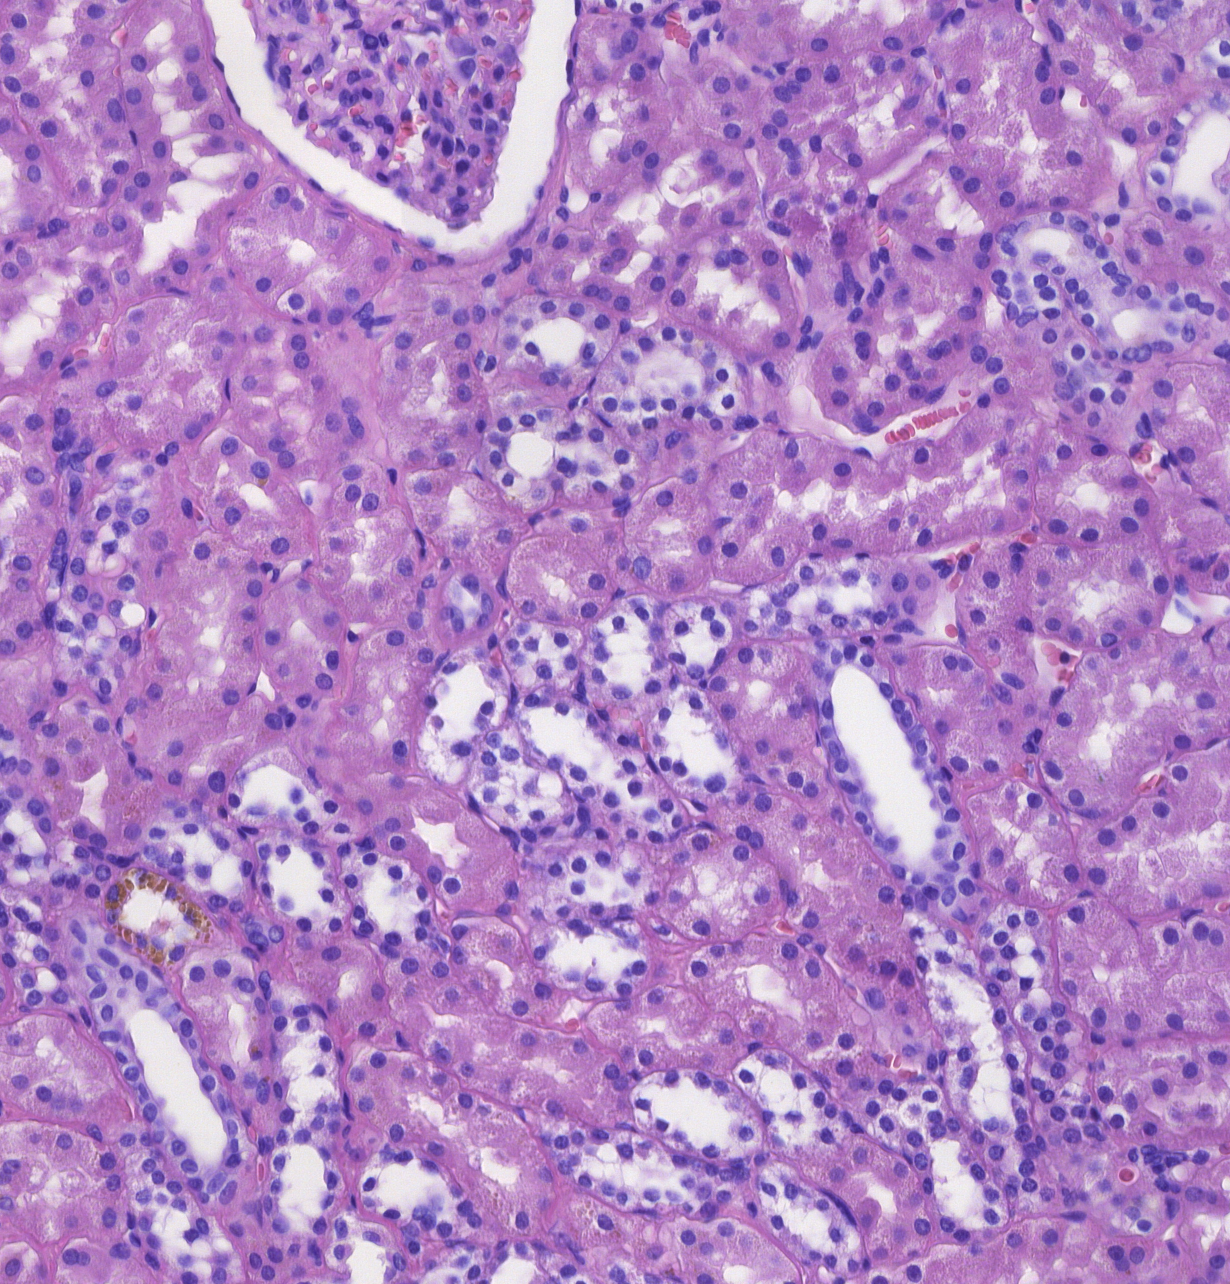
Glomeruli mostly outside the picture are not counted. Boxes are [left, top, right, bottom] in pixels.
Kidney tissue, H&E stain.
Non-sclerosed glomerulus: [192, 0, 580, 272] (cut by the edge)
One non-sclerosed glomerulus.